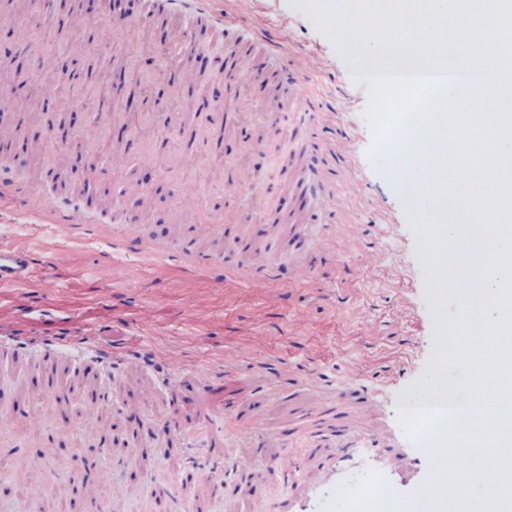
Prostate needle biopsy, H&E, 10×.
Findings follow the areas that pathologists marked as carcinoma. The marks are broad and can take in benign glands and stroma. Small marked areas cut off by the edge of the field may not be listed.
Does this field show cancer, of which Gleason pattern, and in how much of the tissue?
No carcinoma. Benign prostate.